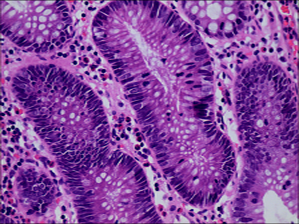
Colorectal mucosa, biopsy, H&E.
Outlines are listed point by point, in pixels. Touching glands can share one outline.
Impression: low-grade intraepithelial neoplasia.
Epithelium:
(0, 0) (0, 32) (25, 50) (46, 52) (73, 35) (64, 0)
(21, 69) (16, 99) (62, 168) (79, 223) (162, 223) (142, 169) (109, 152) (106, 117) (90, 89) (53, 65)
(28, 169) (18, 176) (19, 200) (27, 213) (40, 215) (52, 203) (55, 193) (53, 182) (46, 173)
(110, 0) (93, 19) (93, 39) (124, 85) (167, 182) (192, 204) (216, 202) (235, 162) (215, 125) (204, 42) (159, 0)
(182, 0) (186, 15) (210, 36) (231, 36) (241, 28) (245, 19) (244, 0)
(254, 61) (235, 83) (248, 158) (230, 223) (298, 223) (298, 111) (283, 71)